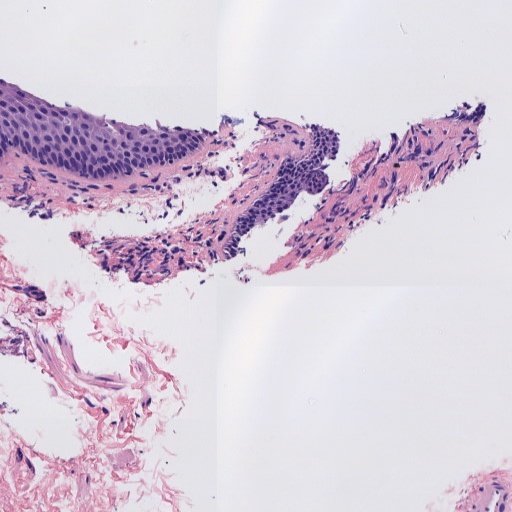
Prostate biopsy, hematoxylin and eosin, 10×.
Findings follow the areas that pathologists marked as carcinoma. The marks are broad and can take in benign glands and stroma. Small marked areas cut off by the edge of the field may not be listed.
Benign prostatic tissue; no carcinoma.